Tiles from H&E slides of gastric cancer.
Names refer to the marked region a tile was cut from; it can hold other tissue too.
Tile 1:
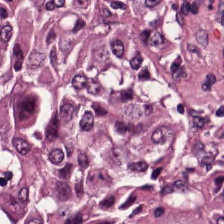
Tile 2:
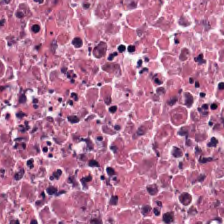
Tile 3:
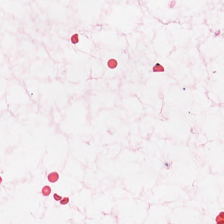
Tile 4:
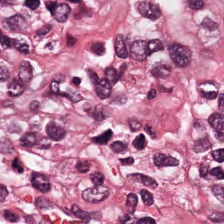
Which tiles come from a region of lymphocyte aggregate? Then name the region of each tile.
None of them.
Tile 1: tumor epithelium.
Tile 2: debris.
Tile 3: mucus.
Tile 4: tumor epithelium.